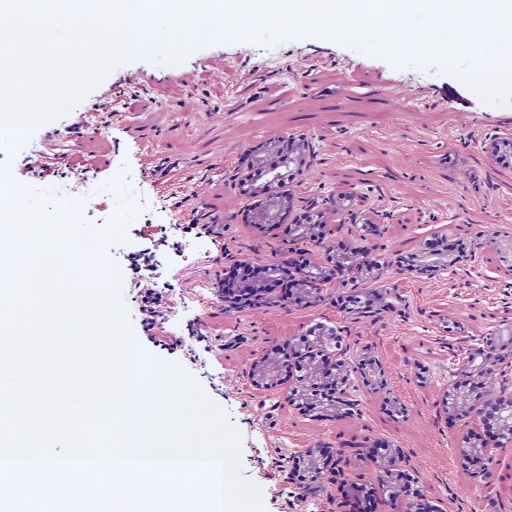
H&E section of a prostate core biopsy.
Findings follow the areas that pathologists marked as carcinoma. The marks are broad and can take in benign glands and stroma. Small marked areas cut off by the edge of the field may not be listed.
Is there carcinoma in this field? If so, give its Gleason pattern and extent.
Yes: adenocarcinoma of the prostate, Gleason pattern 3.
Pattern 3 in about 50% of the tissue.